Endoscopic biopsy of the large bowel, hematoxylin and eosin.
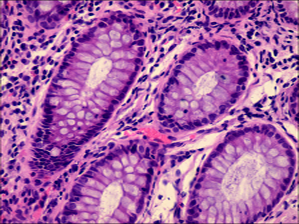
Findings: benign colorectal glands without dysplasia.